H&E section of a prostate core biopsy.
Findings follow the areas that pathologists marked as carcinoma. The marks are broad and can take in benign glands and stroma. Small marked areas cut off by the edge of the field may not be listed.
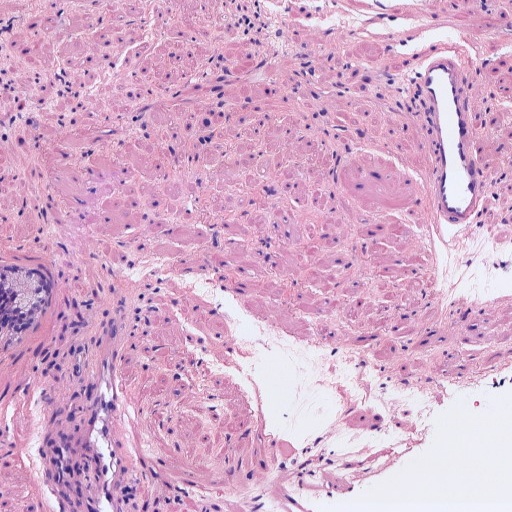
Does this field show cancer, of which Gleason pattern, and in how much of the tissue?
Benign prostatic tissue; no carcinoma.